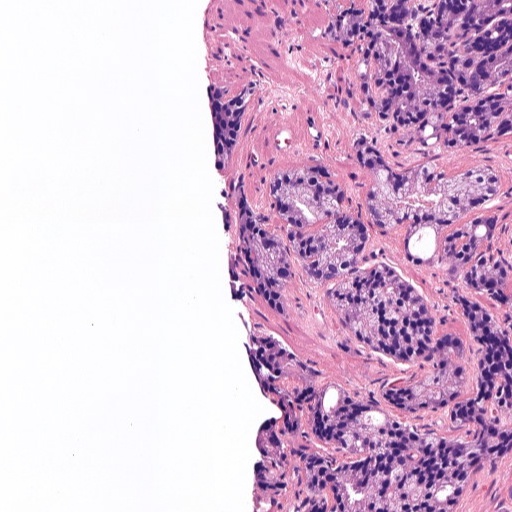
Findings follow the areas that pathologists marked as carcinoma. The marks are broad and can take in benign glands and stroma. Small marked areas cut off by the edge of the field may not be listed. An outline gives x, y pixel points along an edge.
Prostate biopsy, hematoxylin and eosin, 10×.
Diagnosis: prostatic adenocarcinoma
Gleason pattern 4: nearly all of the tissue
No cribriform glands.
Pattern 4:
(335, 0) (284, 64) (212, 87) (265, 363) (255, 511) (511, 511) (511, 0)